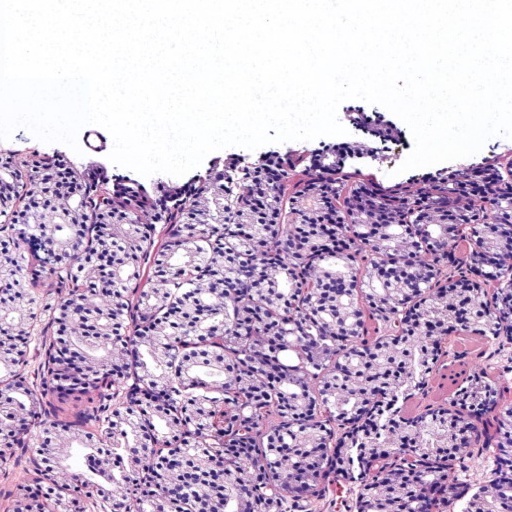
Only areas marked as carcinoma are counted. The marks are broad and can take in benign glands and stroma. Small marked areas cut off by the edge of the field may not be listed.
Prostate needle biopsy, H&E, 10×.
Diagnosis: adenocarcinoma
Gleason pattern 4: nearly all of the tissue